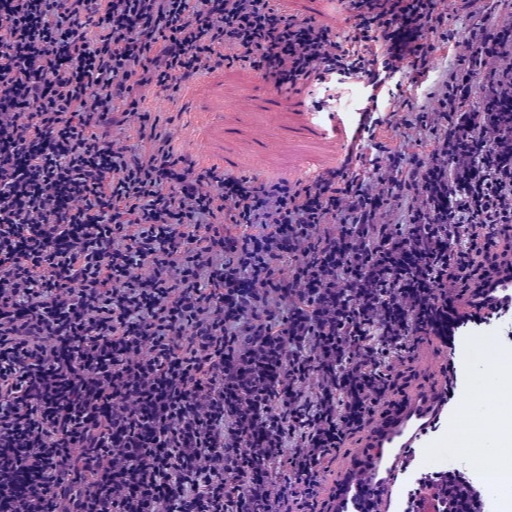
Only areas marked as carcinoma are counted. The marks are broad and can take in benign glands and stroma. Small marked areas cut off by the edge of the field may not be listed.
H&E section of a prostate core biopsy.
Prostatic adenocarcinoma, Gleason pattern 5 in about 60% of the tissue.